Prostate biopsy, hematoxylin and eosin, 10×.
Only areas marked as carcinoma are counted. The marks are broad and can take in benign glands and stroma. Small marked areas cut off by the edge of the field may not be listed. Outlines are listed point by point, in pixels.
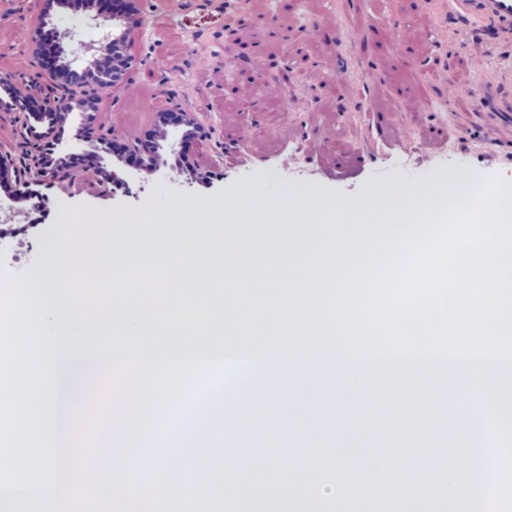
No carcinoma. Benign prostate.